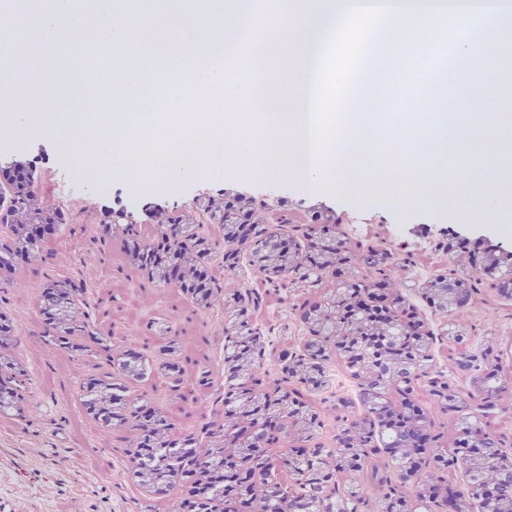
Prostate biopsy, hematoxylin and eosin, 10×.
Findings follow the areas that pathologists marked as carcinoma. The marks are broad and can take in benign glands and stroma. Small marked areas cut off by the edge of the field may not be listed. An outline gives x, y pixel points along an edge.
Diagnosis: adenocarcinoma of the prostate
Gleason pattern 4: about 90% of the tissue
No cribriform glands.
Pattern 4:
0,169 6,430 58,441 63,368 153,511 511,511 507,256 448,237 391,254 244,199 122,229